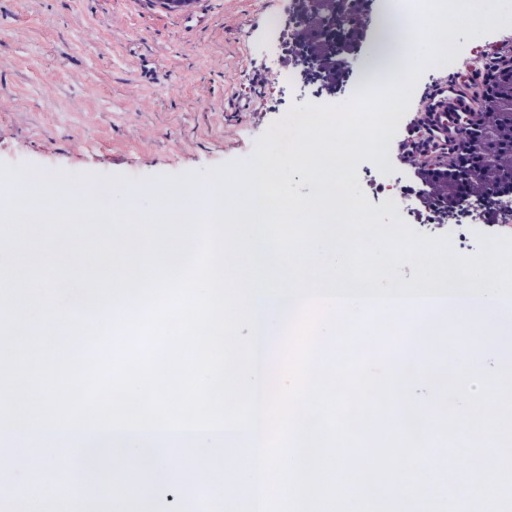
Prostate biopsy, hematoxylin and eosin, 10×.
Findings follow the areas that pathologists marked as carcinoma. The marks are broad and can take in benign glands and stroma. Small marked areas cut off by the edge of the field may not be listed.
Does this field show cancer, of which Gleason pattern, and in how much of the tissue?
Yes: adenocarcinoma, Gleason pattern 4.
Pattern 4 in about 25% of the tissue.
Cribriform glands are present.